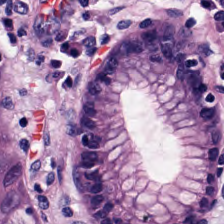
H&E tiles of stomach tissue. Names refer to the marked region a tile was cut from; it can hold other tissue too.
Region of normal mucosa.
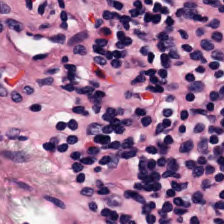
Region of lymphocyte aggregate.
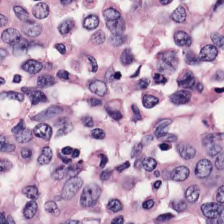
Region of tumor epithelium.
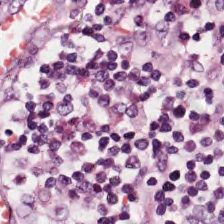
Region of lymphocyte aggregate.
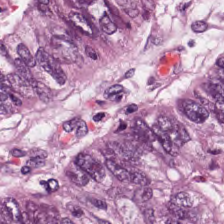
Region of tumor epithelium.
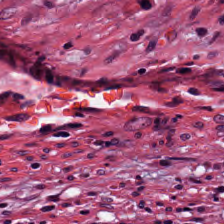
Region of stroma.